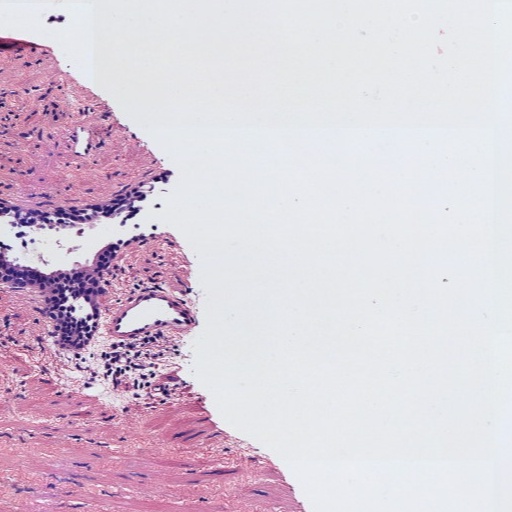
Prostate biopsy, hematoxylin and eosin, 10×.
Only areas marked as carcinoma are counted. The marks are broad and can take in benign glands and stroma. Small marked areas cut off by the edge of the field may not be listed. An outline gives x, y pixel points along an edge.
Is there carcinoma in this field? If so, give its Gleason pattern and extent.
Benign prostatic tissue; no carcinoma.